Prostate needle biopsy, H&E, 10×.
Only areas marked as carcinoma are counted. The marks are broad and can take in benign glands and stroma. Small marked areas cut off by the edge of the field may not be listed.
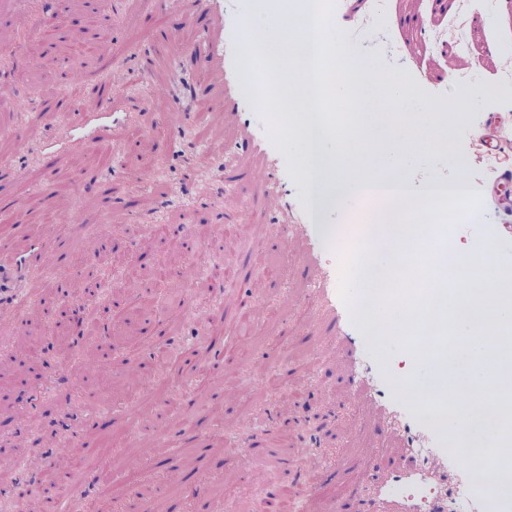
No carcinoma. Benign prostate.